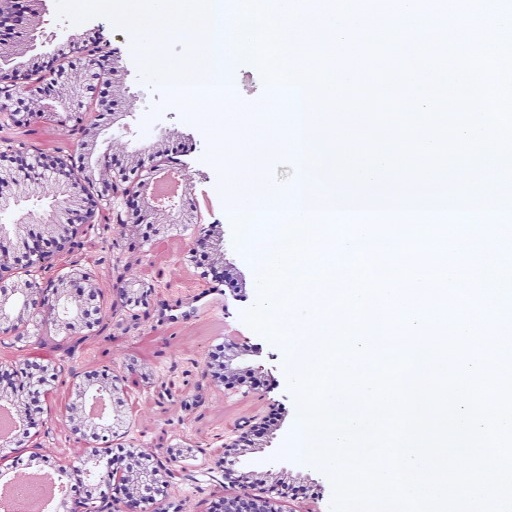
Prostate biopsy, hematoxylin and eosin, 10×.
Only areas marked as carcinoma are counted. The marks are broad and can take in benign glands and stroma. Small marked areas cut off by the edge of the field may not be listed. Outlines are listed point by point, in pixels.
Diagnosis: prostatic adenocarcinoma
Gleason pattern 3: nearly all of the tissue
Pattern 3:
0,0 0,511 324,511 308,471 242,466 291,410 280,356 234,325 248,276 169,110 132,144 126,37